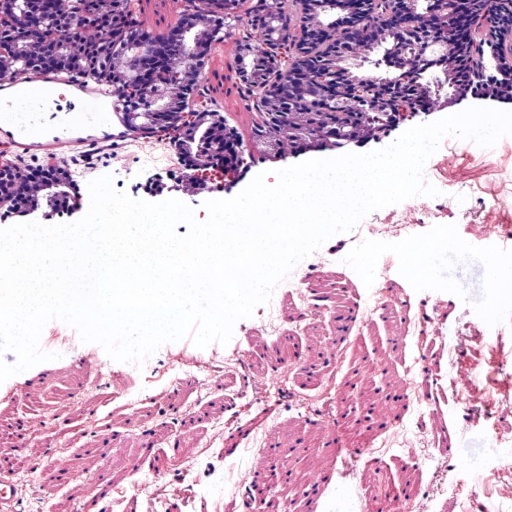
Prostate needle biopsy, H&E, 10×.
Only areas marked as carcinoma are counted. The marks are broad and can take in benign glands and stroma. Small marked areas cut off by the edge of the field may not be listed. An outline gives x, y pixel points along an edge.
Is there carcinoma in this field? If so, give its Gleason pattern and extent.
Yes: adenocarcinoma of the prostate, Gleason pattern 4.
Pattern 4 in about 35% of the tissue.
Pattern 4:
0,0 0,85 115,83 206,181 511,89 511,0